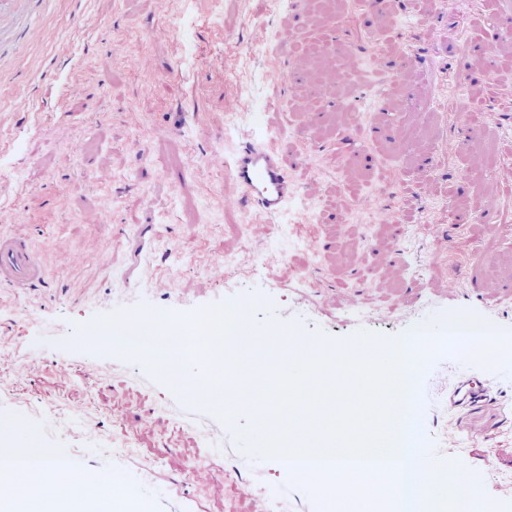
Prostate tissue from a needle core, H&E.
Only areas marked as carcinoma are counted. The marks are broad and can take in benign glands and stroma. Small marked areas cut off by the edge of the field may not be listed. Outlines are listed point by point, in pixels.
Benign prostatic tissue; no carcinoma.